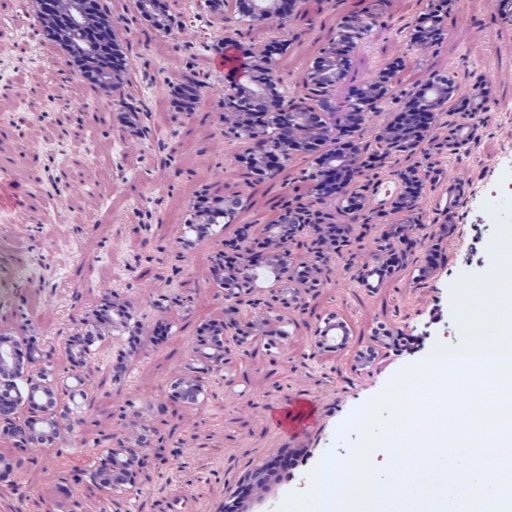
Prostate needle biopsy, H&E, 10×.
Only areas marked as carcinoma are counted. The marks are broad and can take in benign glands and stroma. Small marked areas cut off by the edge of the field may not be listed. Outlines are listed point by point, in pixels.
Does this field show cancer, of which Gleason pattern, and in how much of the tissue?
Yes: prostatic adenocarcinoma, Gleason patterns 4 and 3.
Pattern 4 in about 40% and pattern 3 in about 5% of the tissue.
Pattern 4:
32,9 63,72 88,92 106,95 135,79 134,64 184,32 197,0 32,0
453,0 367,9 306,56 264,39 243,59 208,60 171,100 168,130 220,149 176,218 215,279 167,371 177,411 200,408 292,329 430,282 460,253 454,219 486,131 486,84 412,62 445,35
Pattern 3:
119,286 112,284 96,295 83,321 54,341 24,330 0,330 0,480 11,479 3,484 14,477 22,451 59,441 63,426 58,410 76,415 89,407 91,389 82,372 102,337 119,333 134,315 134,304